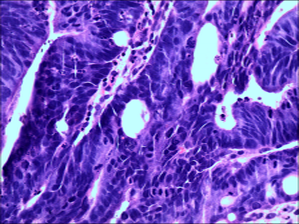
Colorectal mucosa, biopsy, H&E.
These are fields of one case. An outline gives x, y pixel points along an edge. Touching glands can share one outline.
Tumor in the picture above:
48,0 0,0 0,150 12,96 48,36
55,0 62,35 0,172 0,223 240,223 298,200 281,187 298,168 298,6 260,46 282,0 218,0 207,12 207,0 174,0 146,66 75,145 121,50 112,34 136,30 140,5
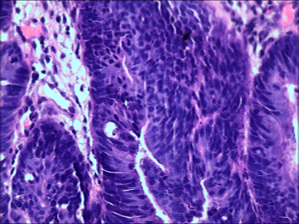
Tumor in the picture above:
0,0 0,30 6,30 10,20 11,0
0,41 0,223 8,223 4,182 11,169 13,131 31,99 24,93 29,69 15,42
87,0 97,201 75,141 43,115 19,154 14,222 298,223 298,34 255,76 244,154 246,43 205,0
This is colorectal adenocarcinoma.